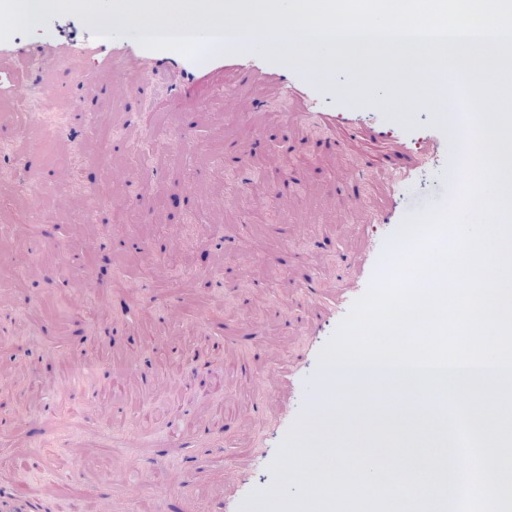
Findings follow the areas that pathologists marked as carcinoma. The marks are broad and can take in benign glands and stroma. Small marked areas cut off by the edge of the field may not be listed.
Prostate biopsy, hematoxylin and eosin, 10×.
No carcinoma. Benign prostate.